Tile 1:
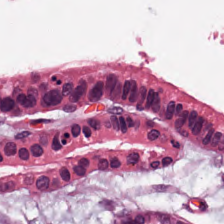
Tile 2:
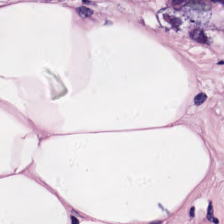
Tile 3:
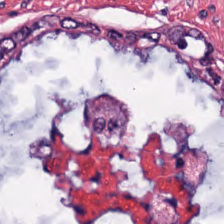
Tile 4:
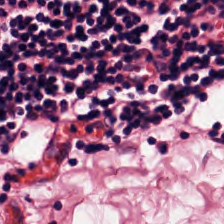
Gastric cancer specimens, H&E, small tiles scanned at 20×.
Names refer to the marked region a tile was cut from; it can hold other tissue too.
Tile 1: normal mucosa.
Tile 2: adipose tissue.
Tile 3: mucus.
Tile 4: lymphocyte aggregate.